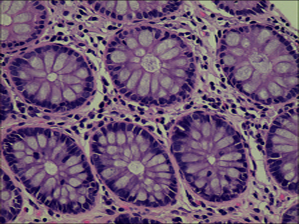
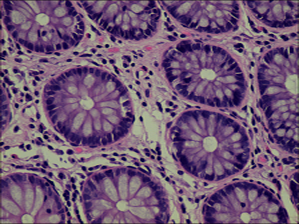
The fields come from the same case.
H&E section of a colorectal biopsy at high power.
Findings: bland colorectal crypts without dysplasia.